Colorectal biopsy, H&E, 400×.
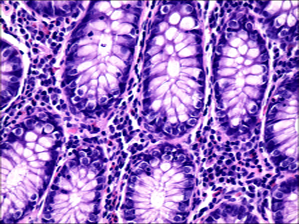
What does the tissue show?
Bland colorectal crypts without dysplasia.